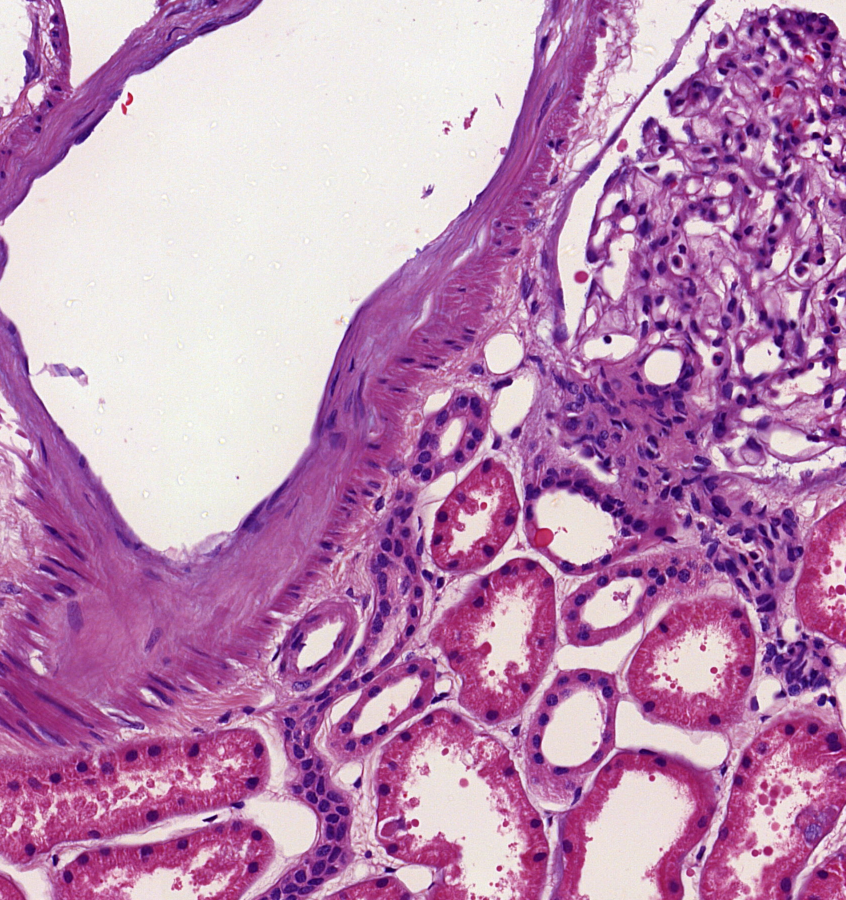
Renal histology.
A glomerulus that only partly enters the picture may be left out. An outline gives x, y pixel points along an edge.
One normal glomerulus.
Normal:
- 696,0 556,213 546,321 613,412 705,460 813,478 845,467 845,0 (cut by the edge)